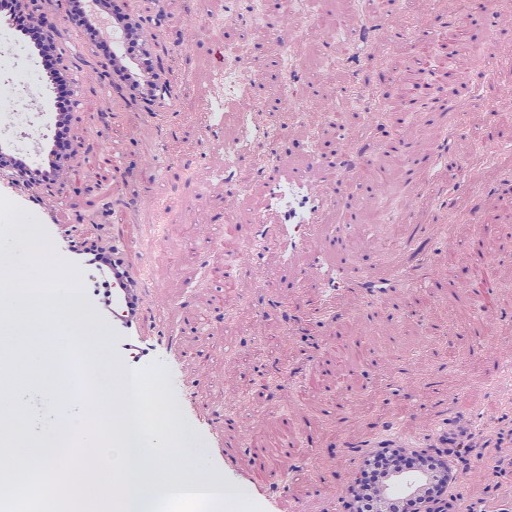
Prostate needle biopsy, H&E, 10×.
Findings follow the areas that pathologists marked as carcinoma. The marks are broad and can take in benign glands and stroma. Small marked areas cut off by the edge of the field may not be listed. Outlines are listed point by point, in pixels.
Benign prostatic tissue; no carcinoma.